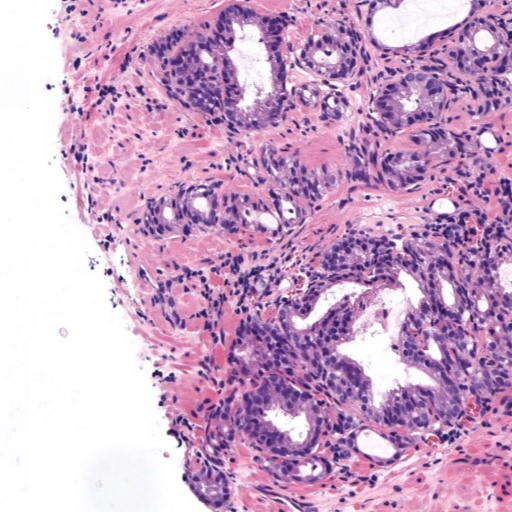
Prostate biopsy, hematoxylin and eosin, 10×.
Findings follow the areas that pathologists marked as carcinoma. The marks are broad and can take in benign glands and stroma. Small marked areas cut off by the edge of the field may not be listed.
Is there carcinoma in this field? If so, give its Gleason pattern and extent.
Yes: adenocarcinoma, Gleason patterns 3 and 4.
Pattern 3 in about 10% and pattern 4 in about 10% of the tissue.